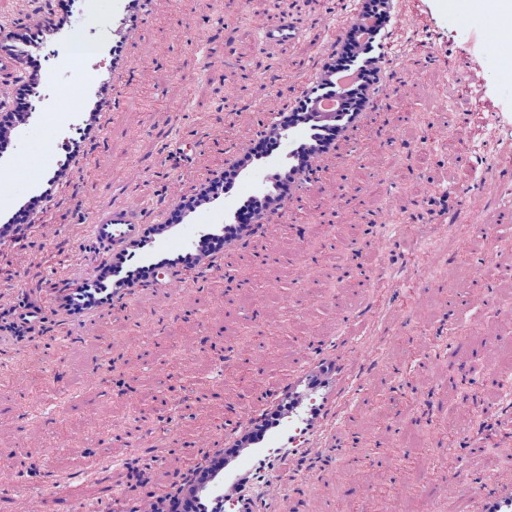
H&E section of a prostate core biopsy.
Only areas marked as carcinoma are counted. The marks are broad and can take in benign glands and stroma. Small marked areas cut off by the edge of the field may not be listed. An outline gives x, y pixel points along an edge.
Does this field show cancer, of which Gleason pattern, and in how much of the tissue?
Benign prostatic tissue; no carcinoma.